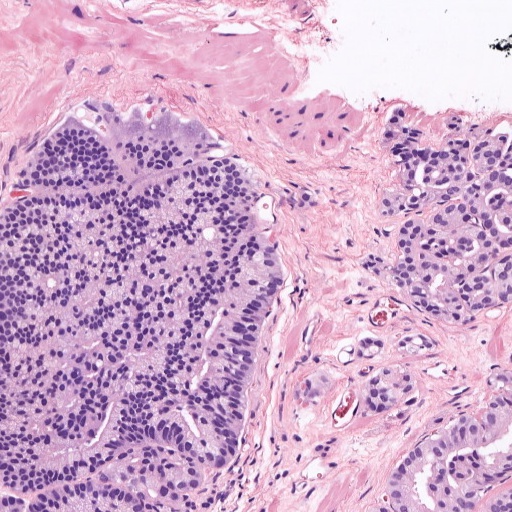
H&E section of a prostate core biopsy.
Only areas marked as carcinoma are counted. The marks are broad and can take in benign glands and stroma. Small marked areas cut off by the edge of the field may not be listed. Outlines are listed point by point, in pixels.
Adenocarcinoma, Gleason pattern 4 in about 55% of the tissue.
Cribriform glands are present.
Pattern 4:
87,99 0,197 0,511 209,511 288,283 269,188 182,106
397,104 388,109 383,133 401,189 383,187 372,207 375,221 400,224 392,263 364,251 351,266 423,319 468,330 511,306 511,141 491,136 511,137 446,115 440,147 421,150 420,127 406,126
511,370 483,370 480,402 445,416 401,452 385,475 383,502 357,511 511,511